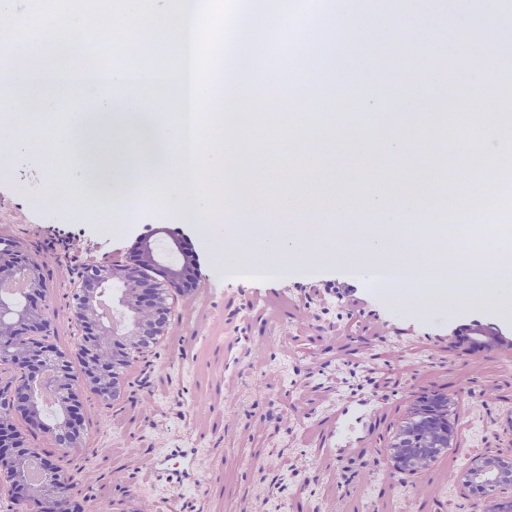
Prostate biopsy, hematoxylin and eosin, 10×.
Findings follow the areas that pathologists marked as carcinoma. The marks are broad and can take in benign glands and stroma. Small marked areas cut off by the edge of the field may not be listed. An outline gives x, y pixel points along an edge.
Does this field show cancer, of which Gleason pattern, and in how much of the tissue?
Yes: adenocarcinoma of the prostate, Gleason pattern 3.
Pattern 3 in about 40% of the tissue.
Pattern 3:
175,230 71,261 33,255 23,225 0,230 4,511 84,509 76,454 82,416 101,419 114,409 116,397 148,367 169,313 204,288 192,248
454,328 447,343 471,361 470,378 459,391 439,387 417,412 399,415 386,444 386,471 405,490 414,486 413,480 444,465 454,486 454,501 462,507 511,511 511,448 494,444 469,467 464,466 466,441 487,391 490,368 506,347 506,332 498,324